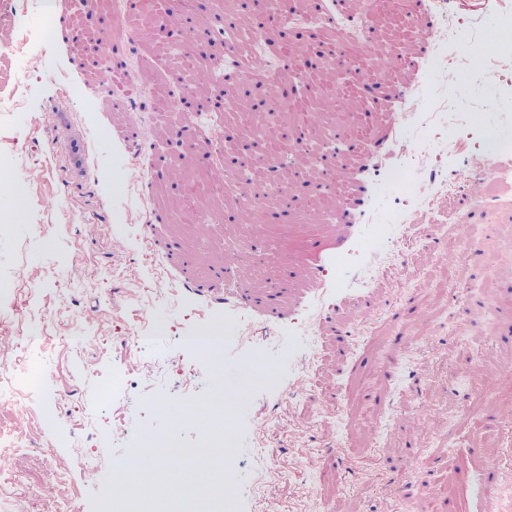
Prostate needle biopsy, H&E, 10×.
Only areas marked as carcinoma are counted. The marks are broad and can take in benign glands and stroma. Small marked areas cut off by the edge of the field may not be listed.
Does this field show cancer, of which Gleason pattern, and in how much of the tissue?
Benign prostatic tissue; no carcinoma.